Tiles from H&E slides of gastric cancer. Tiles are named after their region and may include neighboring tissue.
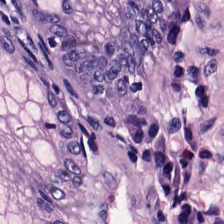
Tissue type: normal mucosa.
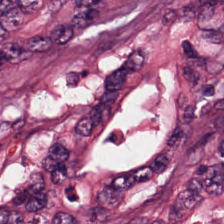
Tissue type: tumor epithelium.
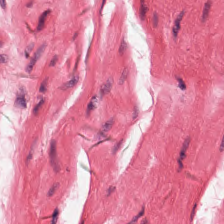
Tissue type: muscle.
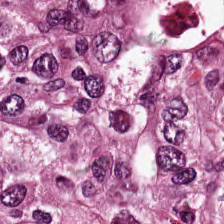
Tissue type: tumor epithelium.